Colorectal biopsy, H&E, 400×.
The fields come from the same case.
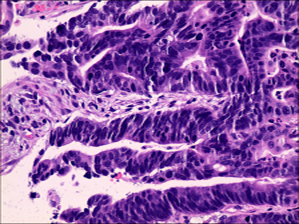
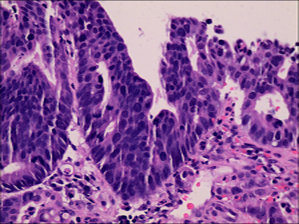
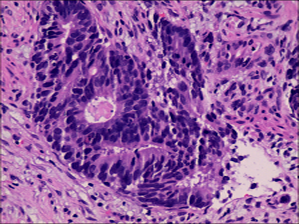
Impression: colorectal adenocarcinoma.